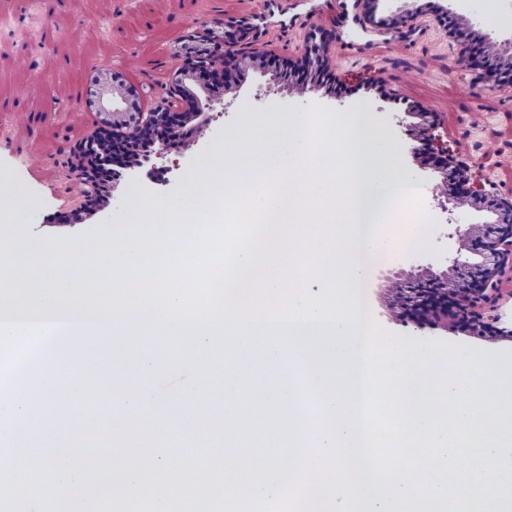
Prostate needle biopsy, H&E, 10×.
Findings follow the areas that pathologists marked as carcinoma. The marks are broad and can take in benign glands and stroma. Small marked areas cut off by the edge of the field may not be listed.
Benign prostatic tissue; no carcinoma.